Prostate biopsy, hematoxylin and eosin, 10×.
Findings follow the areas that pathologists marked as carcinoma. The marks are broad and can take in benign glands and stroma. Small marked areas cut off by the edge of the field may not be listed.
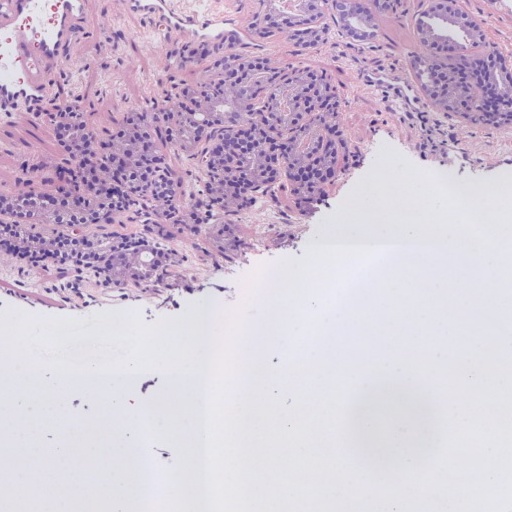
Adenocarcinoma, Gleason pattern 3 in nearly all of the tissue.